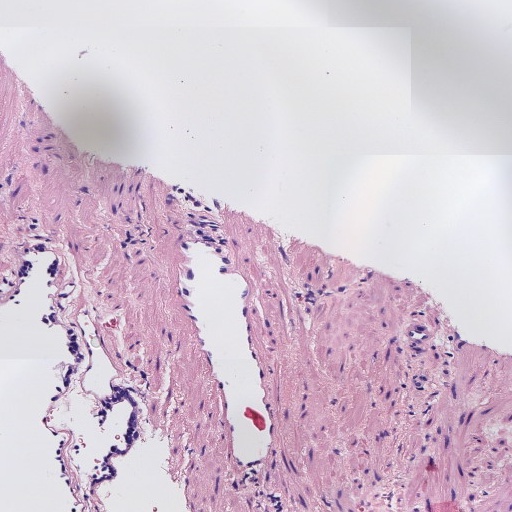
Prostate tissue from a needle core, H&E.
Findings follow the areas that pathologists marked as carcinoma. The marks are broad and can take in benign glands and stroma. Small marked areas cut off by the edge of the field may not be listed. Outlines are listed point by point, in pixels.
No carcinoma. Benign prostate.